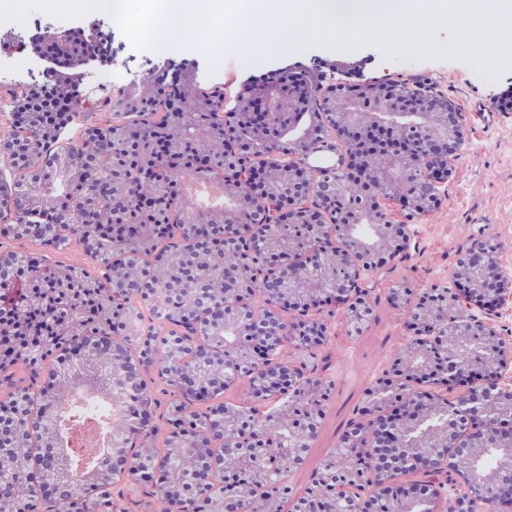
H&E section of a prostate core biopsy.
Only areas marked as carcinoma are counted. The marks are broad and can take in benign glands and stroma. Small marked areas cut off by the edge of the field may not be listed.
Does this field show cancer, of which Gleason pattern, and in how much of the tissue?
Yes: adenocarcinoma of the prostate, Gleason pattern 4.
Pattern 4 in nearly all of the tissue.
No cribriform glands.